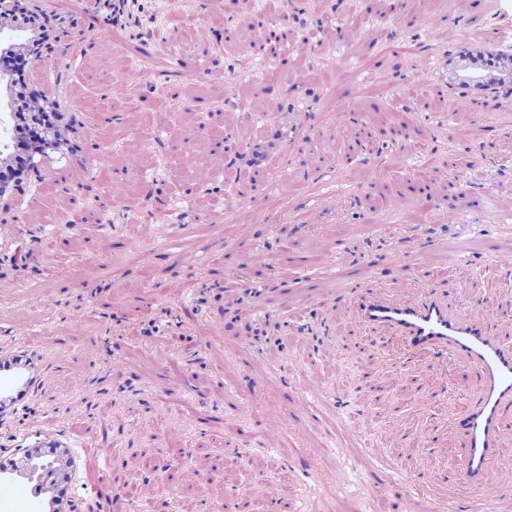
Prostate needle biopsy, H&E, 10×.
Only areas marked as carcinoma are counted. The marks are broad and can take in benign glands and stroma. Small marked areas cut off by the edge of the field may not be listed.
Benign prostatic tissue; no carcinoma.